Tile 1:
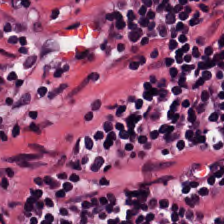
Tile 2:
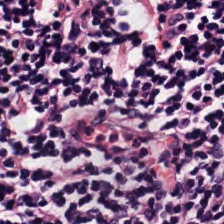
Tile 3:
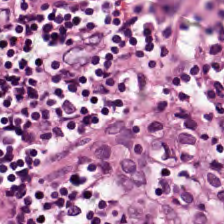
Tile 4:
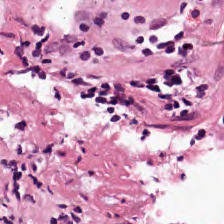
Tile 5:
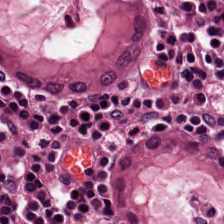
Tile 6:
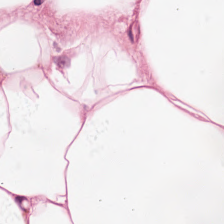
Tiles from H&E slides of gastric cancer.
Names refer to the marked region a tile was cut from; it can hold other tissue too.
Tile 1: lymphocyte aggregate.
Tile 2: lymphocyte aggregate.
Tile 3: lymphocyte aggregate.
Tile 4: debris.
Tile 5: normal mucosa.
Tile 6: adipose tissue.